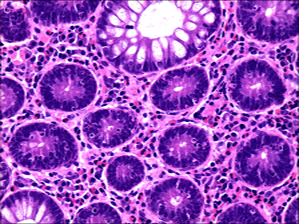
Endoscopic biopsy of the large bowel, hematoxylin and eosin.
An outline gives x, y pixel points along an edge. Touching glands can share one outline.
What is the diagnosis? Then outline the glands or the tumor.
Low-grade intraepithelial neoplasia.
Glands:
0,35 8,41 29,38 31,19 41,20 46,25 84,20 92,15 100,0 2,0
8,78 0,78 0,118 13,115 23,103 22,88 18,83
0,157 0,198 1,198 5,192 5,189 8,183 8,176 10,173 10,169 8,167 6,161
0,203 0,223 64,223 57,204 40,192 19,191
72,136 55,122 30,123 16,131 9,148 18,165 32,170 76,164 77,157
44,75 40,81 40,102 49,108 61,110 82,108 95,95 93,76 87,69 79,65 61,63
74,216 74,223 120,223 116,211 105,203 93,203 81,208
127,113 118,108 88,113 84,117 83,130 88,139 98,147 111,147 122,143 130,135 134,124
95,47 113,66 134,74 172,66 204,47 219,20 219,0 106,0
134,156 118,157 109,165 107,179 110,185 117,189 126,190 143,177 143,167 140,161
145,191 149,211 163,220 172,220 174,223 192,223 203,201 194,184 186,179 165,180 151,190
204,68 182,67 160,76 150,89 154,104 168,113 192,105 207,90
182,125 167,130 160,139 158,149 168,164 187,170 207,158 208,143 202,129
217,219 217,223 267,223 252,205 243,203 230,207
265,61 251,60 231,70 226,88 231,91 230,96 239,108 254,110 283,100 285,86
257,136 240,150 235,168 249,184 273,185 292,168 288,145 278,136
238,0 237,17 243,30 252,38 279,42 298,34 298,0
298,198 291,203 286,212 286,223 298,223